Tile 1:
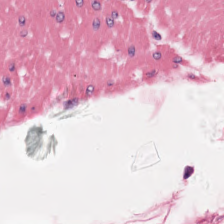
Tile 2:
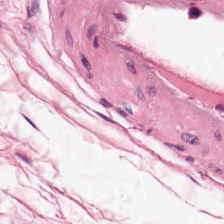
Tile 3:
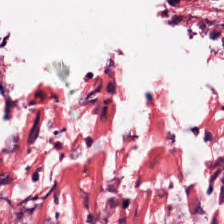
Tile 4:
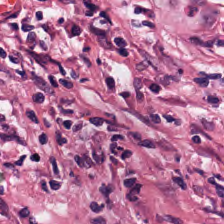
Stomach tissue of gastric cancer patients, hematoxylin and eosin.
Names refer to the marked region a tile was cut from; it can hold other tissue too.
Tile 1: muscle.
Tile 2: muscle.
Tile 3: debris.
Tile 4: stroma.